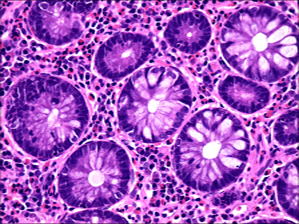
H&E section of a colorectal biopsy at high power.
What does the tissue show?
Low-grade dysplasia (intraepithelial neoplasia).